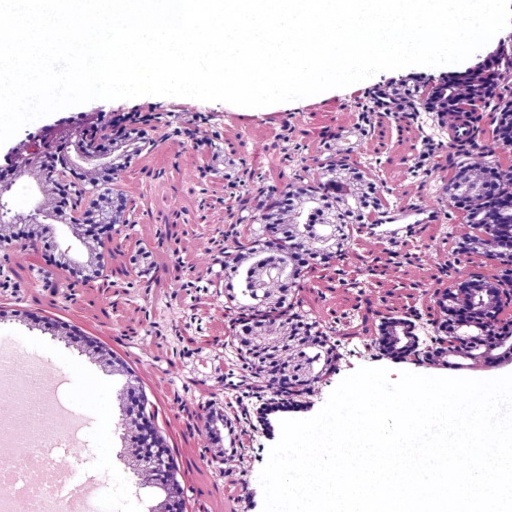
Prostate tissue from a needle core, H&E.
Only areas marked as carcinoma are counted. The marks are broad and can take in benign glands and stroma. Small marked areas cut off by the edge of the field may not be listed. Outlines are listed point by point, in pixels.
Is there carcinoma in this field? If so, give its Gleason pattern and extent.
Yes: adenocarcinoma, Gleason pattern 4.
Pattern 4 in about 20% of the tissue.
Cribriform pattern: absent.
Pattern 4:
(362, 124) (317, 142) (315, 156) (257, 209) (246, 231) (247, 245) (223, 275) (224, 296) (239, 316) (228, 329) (233, 355) (260, 380) (286, 393) (316, 388) (342, 365) (339, 347) (312, 307) (294, 301) (303, 277) (349, 249) (354, 226) (391, 213) (373, 176) (346, 160) (369, 135)
(511, 269) (463, 274) (439, 294) (436, 307) (447, 317) (437, 327) (447, 339) (441, 342) (446, 348) (428, 349) (425, 360) (488, 366) (511, 358)
(468, 160) (451, 170) (438, 187) (444, 207) (466, 213) (462, 224) (469, 230) (457, 236) (449, 258) (511, 264) (511, 163) (498, 170) (483, 161)